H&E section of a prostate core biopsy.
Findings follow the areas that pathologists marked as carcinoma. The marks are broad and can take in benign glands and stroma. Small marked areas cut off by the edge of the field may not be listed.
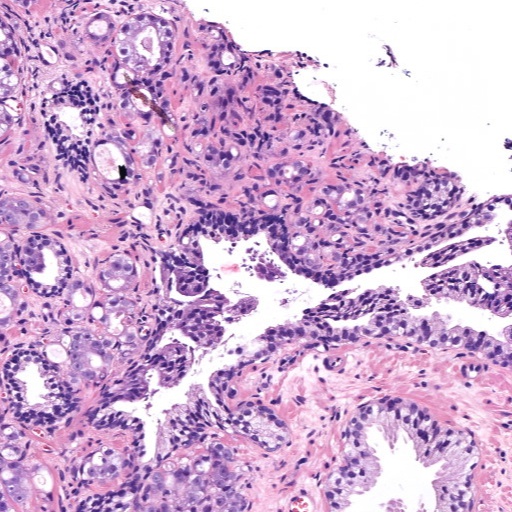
Adenocarcinoma, Gleason pattern 4 in about 10% of the tissue.
No cribriform glands.